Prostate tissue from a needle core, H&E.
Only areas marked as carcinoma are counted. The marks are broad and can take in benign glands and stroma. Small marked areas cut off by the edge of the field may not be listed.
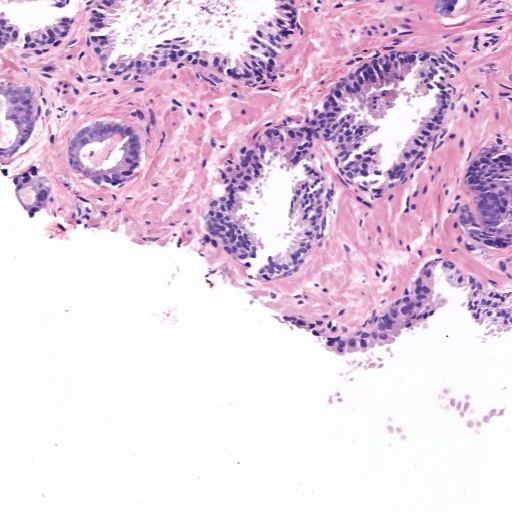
Adenocarcinoma of the prostate, Gleason pattern 3 in about 5% of the tissue.